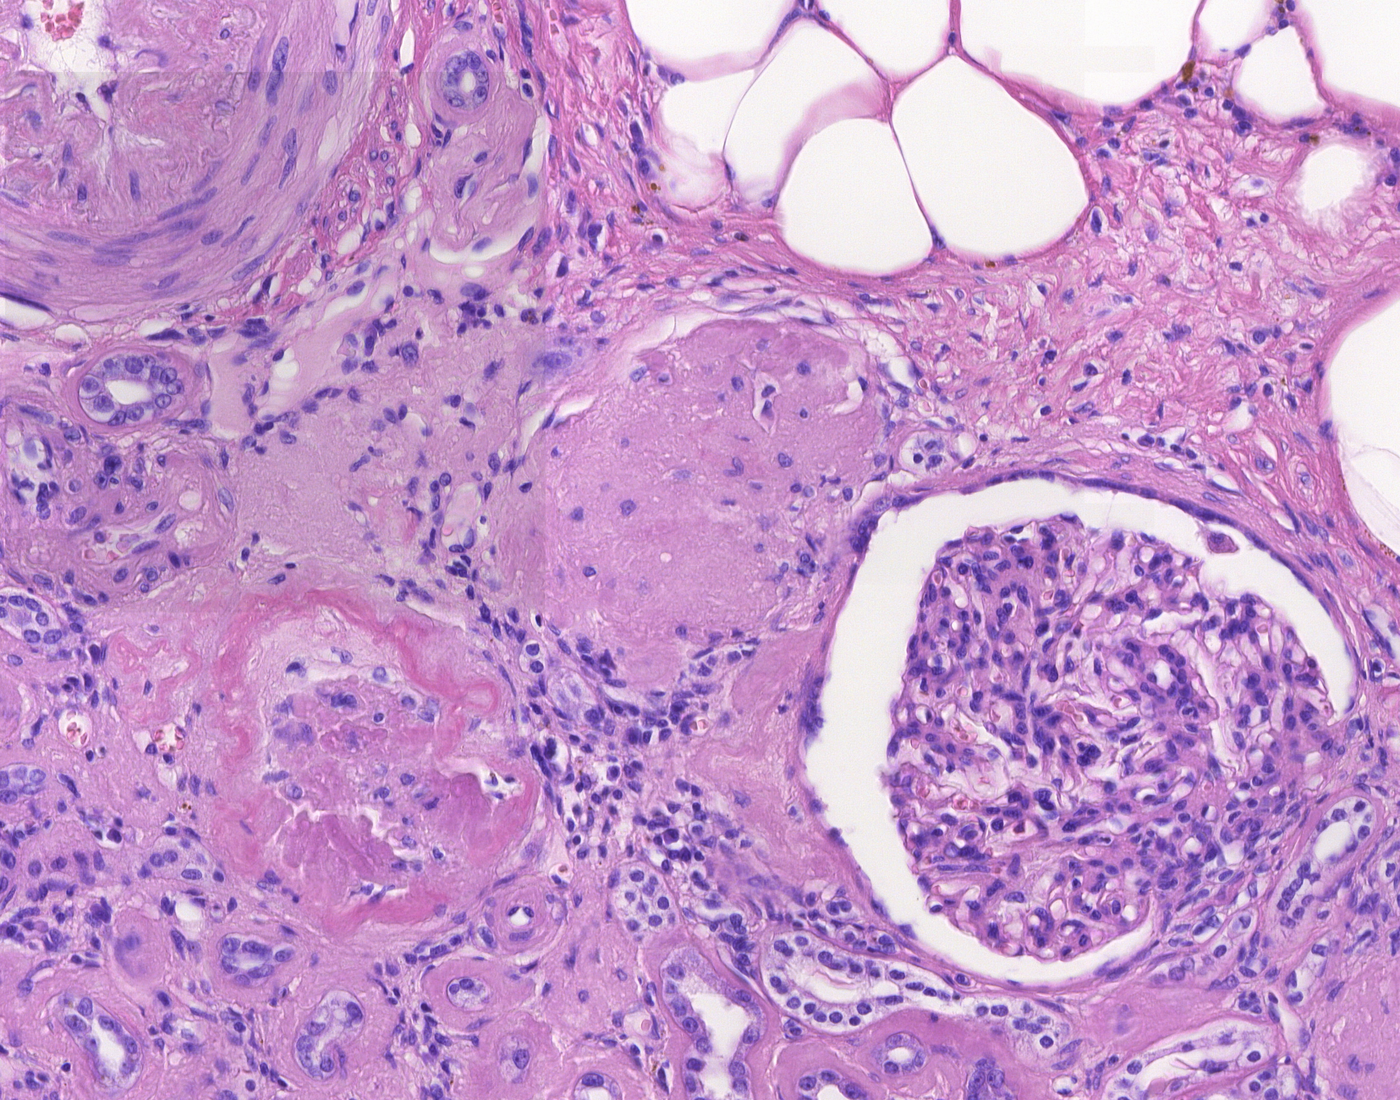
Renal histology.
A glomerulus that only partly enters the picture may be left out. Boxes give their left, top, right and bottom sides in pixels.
3 glomeruli: 1 non-sclerosed and 2 sclerotic.
Non-sclerosed:
- left=797, top=466, right=1375, bottom=990
Sclerotic:
- left=191, top=596, right=543, bottom=928
- left=503, top=297, right=904, bottom=673